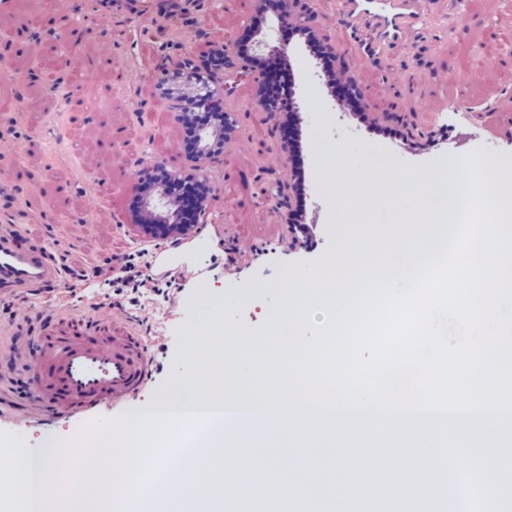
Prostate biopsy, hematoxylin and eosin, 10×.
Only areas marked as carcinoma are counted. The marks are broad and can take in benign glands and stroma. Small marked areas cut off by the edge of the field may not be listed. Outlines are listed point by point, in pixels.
No carcinoma. Benign prostate.